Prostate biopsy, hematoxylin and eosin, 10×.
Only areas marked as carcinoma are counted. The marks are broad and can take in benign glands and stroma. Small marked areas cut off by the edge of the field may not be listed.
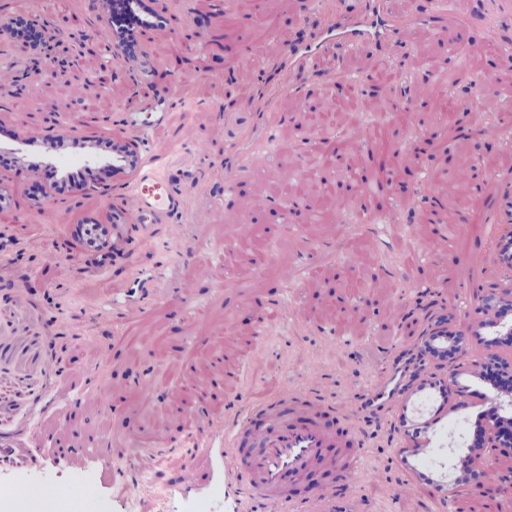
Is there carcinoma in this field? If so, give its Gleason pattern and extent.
Benign prostatic tissue; no carcinoma.